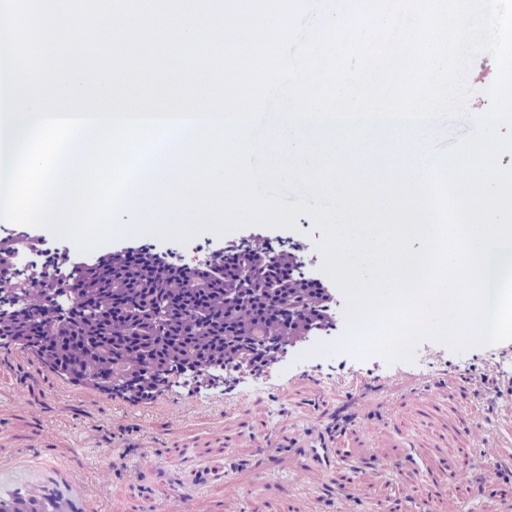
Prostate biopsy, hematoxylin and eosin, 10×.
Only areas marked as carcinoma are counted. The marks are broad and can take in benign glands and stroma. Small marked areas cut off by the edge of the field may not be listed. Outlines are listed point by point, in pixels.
Adenocarcinoma of the prostate, Gleason pattern 4 in about 40% of the tissue.
Cribriform glands are present.
Pattern 4:
95,450 71,447 28,461 0,481 0,511 96,511
0,232 0,352 26,349 71,384 130,406 184,381 267,380 337,322 322,283 264,242 178,262 145,240 73,269 45,236